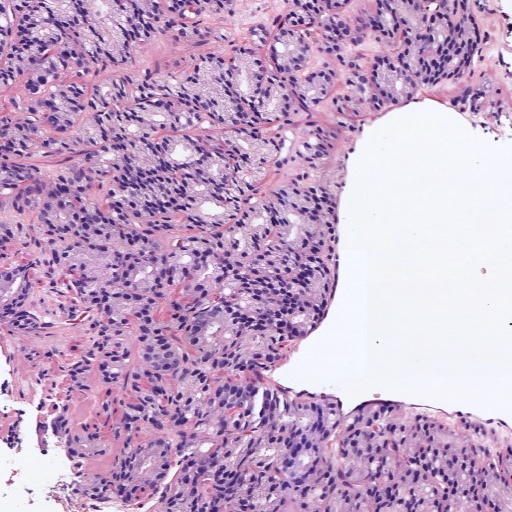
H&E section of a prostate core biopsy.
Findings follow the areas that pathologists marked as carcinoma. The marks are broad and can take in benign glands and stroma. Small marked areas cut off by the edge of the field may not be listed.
Adenocarcinoma, Gleason pattern 4 in nearly all of the tissue.
No cribriform glands.